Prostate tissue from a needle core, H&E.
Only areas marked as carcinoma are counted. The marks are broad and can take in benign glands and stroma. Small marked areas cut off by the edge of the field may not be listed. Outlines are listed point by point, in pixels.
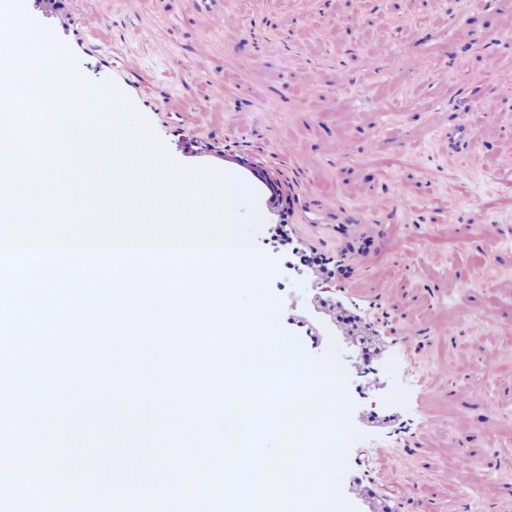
Benign prostatic tissue; no carcinoma.